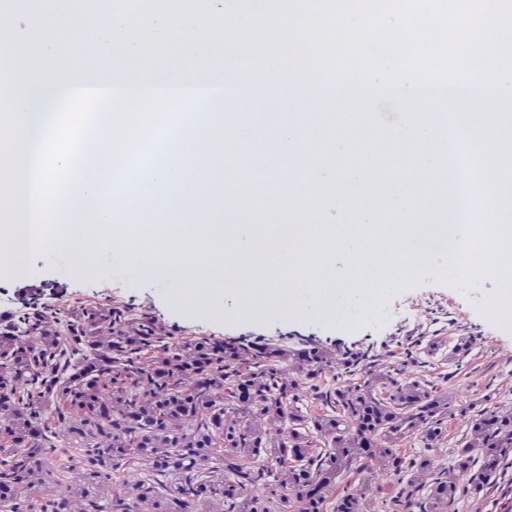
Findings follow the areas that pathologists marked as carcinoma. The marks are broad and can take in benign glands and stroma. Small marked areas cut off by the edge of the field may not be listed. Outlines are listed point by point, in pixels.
Prostate needle biopsy, H&E, 10×.
Adenocarcinoma, Gleason pattern 5 in about 80% of the tissue.
Pattern 5:
0,339 0,511 511,511 502,384 341,357 66,348 47,330